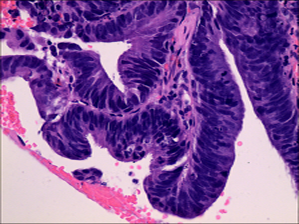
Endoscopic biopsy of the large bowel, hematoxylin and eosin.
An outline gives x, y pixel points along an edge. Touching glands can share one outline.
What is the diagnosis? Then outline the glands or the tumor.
High-grade intraepithelial neoplasia.
Glands:
(0, 56) (0, 79) (17, 75) (30, 83) (45, 120) (43, 138) (57, 153) (73, 159) (89, 156) (88, 133) (122, 161) (136, 161) (151, 153) (150, 174) (143, 180) (150, 202) (163, 212) (192, 218) (209, 206) (224, 186) (244, 112) (218, 45) (222, 39) (234, 56) (256, 114) (298, 188) (298, 108) (289, 98) (290, 80) (282, 71) (280, 54) (288, 45) (289, 36) (275, 18) (278, 0) (219, 0) (215, 15) (203, 0) (203, 13) (189, 50) (192, 73) (203, 85) (196, 108) (203, 119) (184, 179) (180, 176) (181, 167) (163, 169) (184, 153) (184, 147) (174, 140) (179, 131) (176, 120) (168, 114) (151, 109) (140, 117) (136, 114) (119, 122) (95, 115) (79, 103) (74, 103) (64, 116) (47, 114) (48, 102) (59, 93) (46, 65) (33, 55)
(0, 29) (0, 38) (4, 38) (10, 47) (24, 46) (27, 49) (33, 48) (32, 41) (26, 33) (17, 28)
(16, 0) (18, 7) (37, 17) (38, 23) (33, 27) (37, 31) (54, 37) (69, 37) (76, 33) (84, 41) (125, 40) (131, 44) (118, 59) (118, 71) (125, 87) (123, 92) (105, 73) (98, 54) (83, 50) (76, 44) (58, 44) (60, 54) (75, 77) (75, 91) (85, 101) (112, 112) (144, 99) (159, 74) (158, 65) (164, 61) (168, 51) (171, 31) (185, 14) (184, 0) (146, 0) (133, 13) (121, 15) (104, 25) (89, 26) (84, 23) (86, 19) (97, 19) (105, 13) (117, 11) (130, 0) (68, 0) (68, 5) (74, 10) (69, 15) (65, 13) (63, 22) (58, 24) (50, 22) (27, 0)